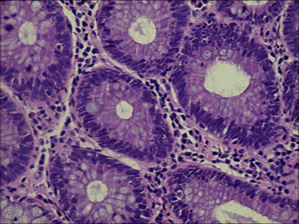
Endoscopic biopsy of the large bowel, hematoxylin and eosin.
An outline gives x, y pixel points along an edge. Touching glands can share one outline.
Glands:
0,0 0,75 24,99 44,100 62,88 72,55 55,0
0,89 0,184 11,181 25,170 32,149 32,138 22,115 14,109
0,199 0,223 61,223 32,199 18,196
55,156 51,182 74,223 147,223 152,212 135,169 93,150 74,148 69,155
86,72 78,93 85,128 104,145 138,159 158,162 171,149 172,135 146,86 112,69
106,0 96,12 103,47 135,70 157,73 165,68 188,21 189,9 183,0
169,180 167,196 184,223 298,223 298,200 188,166
197,25 171,74 179,102 223,138 255,148 276,136 278,105 263,47 234,23
216,1 216,7 218,10 222,10 239,20 247,19 258,23 265,22 275,15 279,7 277,0
294,0 287,9 283,33 287,36 286,41 293,54 298,56 298,0
295,61 285,80 290,88 283,98 289,107 291,119 298,121 298,61
Impression: low-grade intraepithelial neoplasia.